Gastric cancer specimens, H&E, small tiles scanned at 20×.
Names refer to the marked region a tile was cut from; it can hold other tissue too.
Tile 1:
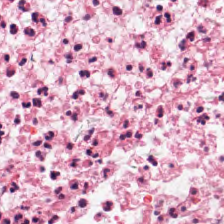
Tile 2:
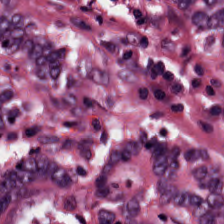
Tile 1: debris.
Tile 2: tumor epithelium.